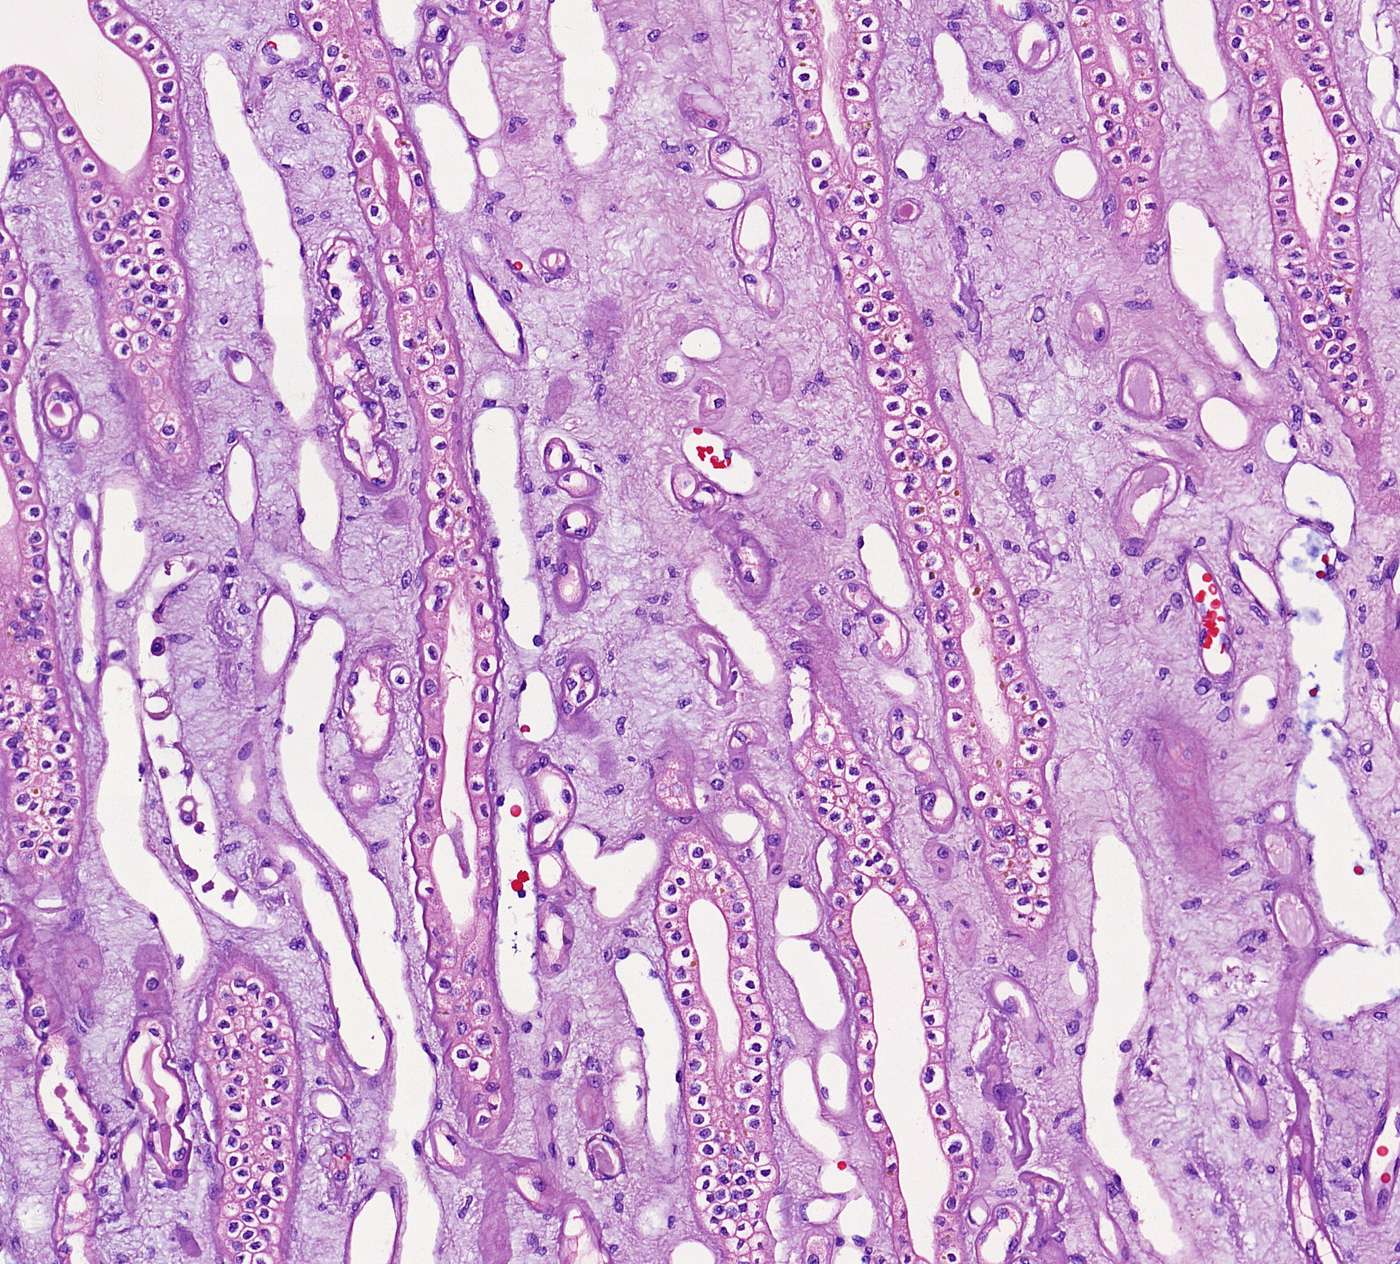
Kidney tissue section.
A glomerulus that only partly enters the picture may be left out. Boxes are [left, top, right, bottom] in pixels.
This field holds no glomerulus.